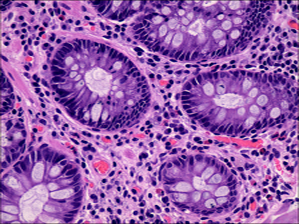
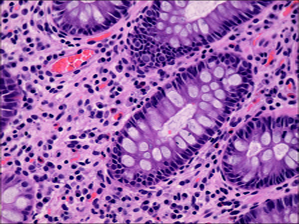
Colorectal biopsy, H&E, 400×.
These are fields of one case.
Findings: benign colorectal glands without dysplasia.